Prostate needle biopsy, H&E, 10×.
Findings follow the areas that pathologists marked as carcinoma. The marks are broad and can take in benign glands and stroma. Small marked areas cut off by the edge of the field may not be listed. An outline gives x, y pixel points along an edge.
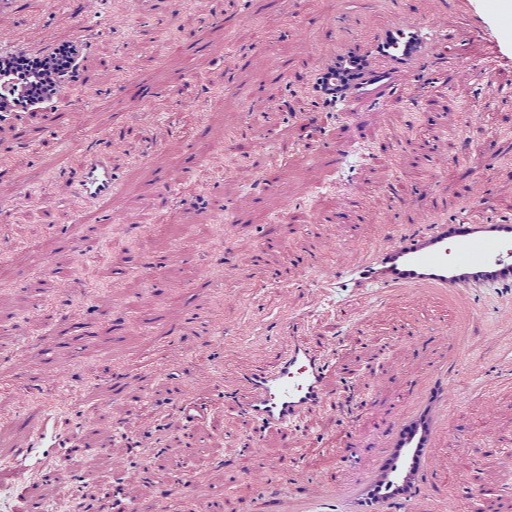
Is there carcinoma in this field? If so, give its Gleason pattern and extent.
No carcinoma. Benign prostate.